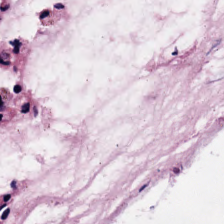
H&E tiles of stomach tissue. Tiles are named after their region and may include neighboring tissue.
Region of mucin.
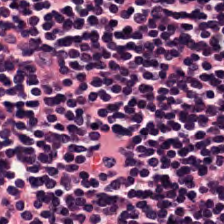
Region of lymphocyte aggregate.
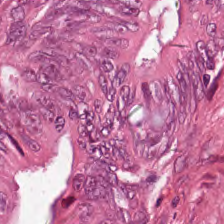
Region of tumor epithelium.
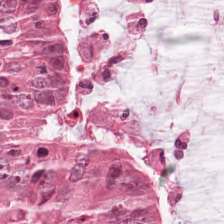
Region of tumor epithelium.
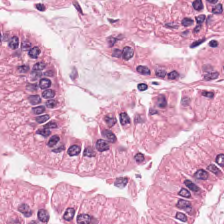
Region of normal gastric mucosa.
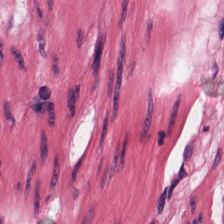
Region of smooth muscle.
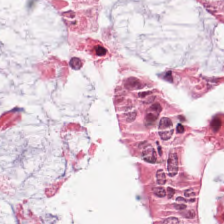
Region of mucin.
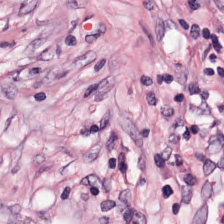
Region of stroma.